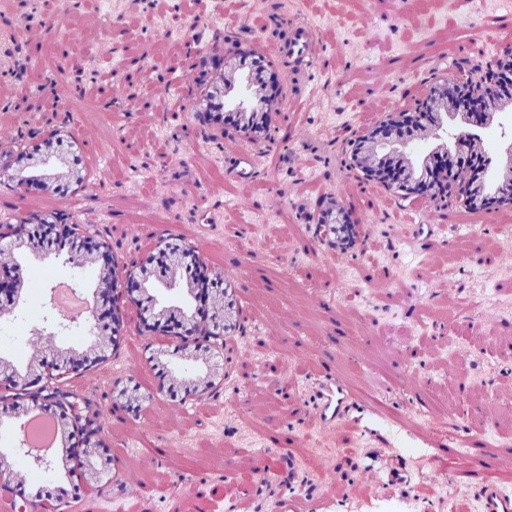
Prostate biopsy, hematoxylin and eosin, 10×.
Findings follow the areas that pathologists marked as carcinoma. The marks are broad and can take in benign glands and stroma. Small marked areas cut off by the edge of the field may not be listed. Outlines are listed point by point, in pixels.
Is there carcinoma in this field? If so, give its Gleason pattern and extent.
No carcinoma. Benign prostate.